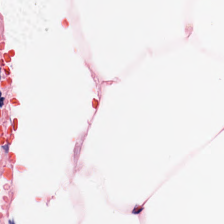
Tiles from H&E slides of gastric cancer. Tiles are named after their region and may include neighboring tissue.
Adipose tissue.
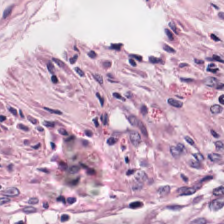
Stroma.
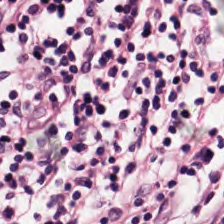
Lymphocyte aggregate.
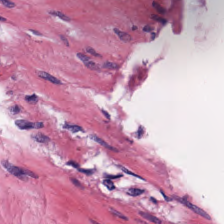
Smooth muscle.
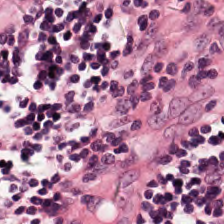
Lymphocyte aggregate.
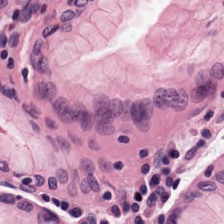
Normal gastric mucosa.
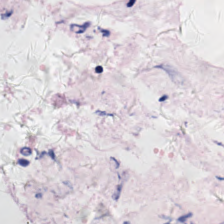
Mucin.
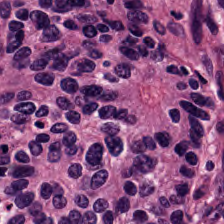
Tumor epithelium.